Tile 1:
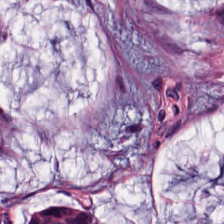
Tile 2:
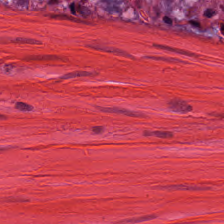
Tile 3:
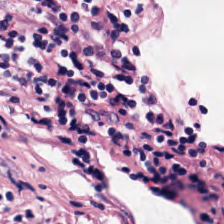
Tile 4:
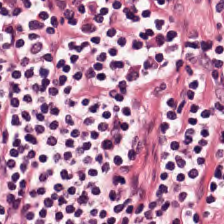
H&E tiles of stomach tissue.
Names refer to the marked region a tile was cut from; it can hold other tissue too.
Tile 1: mucus.
Tile 2: muscle.
Tile 3: lymphocyte aggregate.
Tile 4: lymphocyte aggregate.